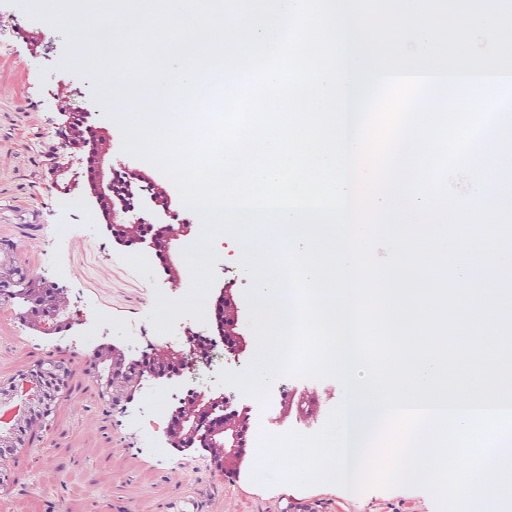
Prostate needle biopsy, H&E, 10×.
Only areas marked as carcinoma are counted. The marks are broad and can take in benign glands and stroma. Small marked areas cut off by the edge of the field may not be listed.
Adenocarcinoma of the prostate, Gleason pattern 4 in about 15% of the tissue.